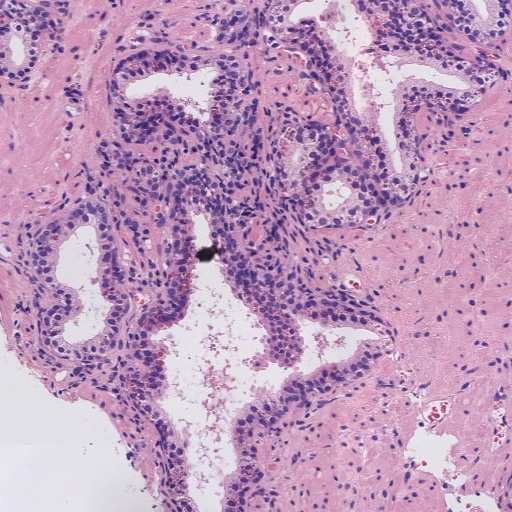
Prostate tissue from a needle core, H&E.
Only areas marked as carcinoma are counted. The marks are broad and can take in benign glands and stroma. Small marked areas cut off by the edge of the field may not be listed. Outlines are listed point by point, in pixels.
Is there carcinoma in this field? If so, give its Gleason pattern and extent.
No carcinoma. Benign prostate.